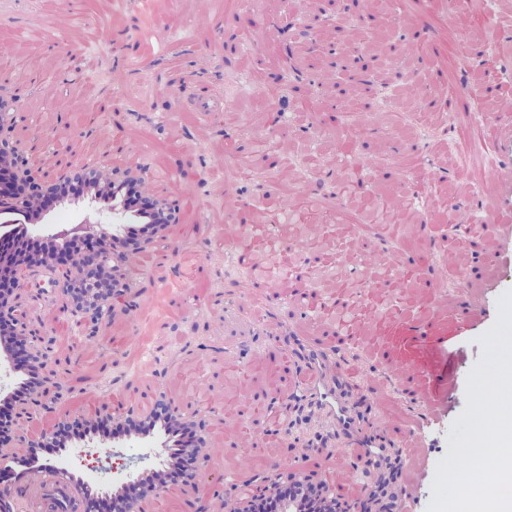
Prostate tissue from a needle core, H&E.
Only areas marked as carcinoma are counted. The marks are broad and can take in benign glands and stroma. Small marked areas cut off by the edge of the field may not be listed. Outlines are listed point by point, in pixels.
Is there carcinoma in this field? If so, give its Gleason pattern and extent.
No carcinoma. Benign prostate.